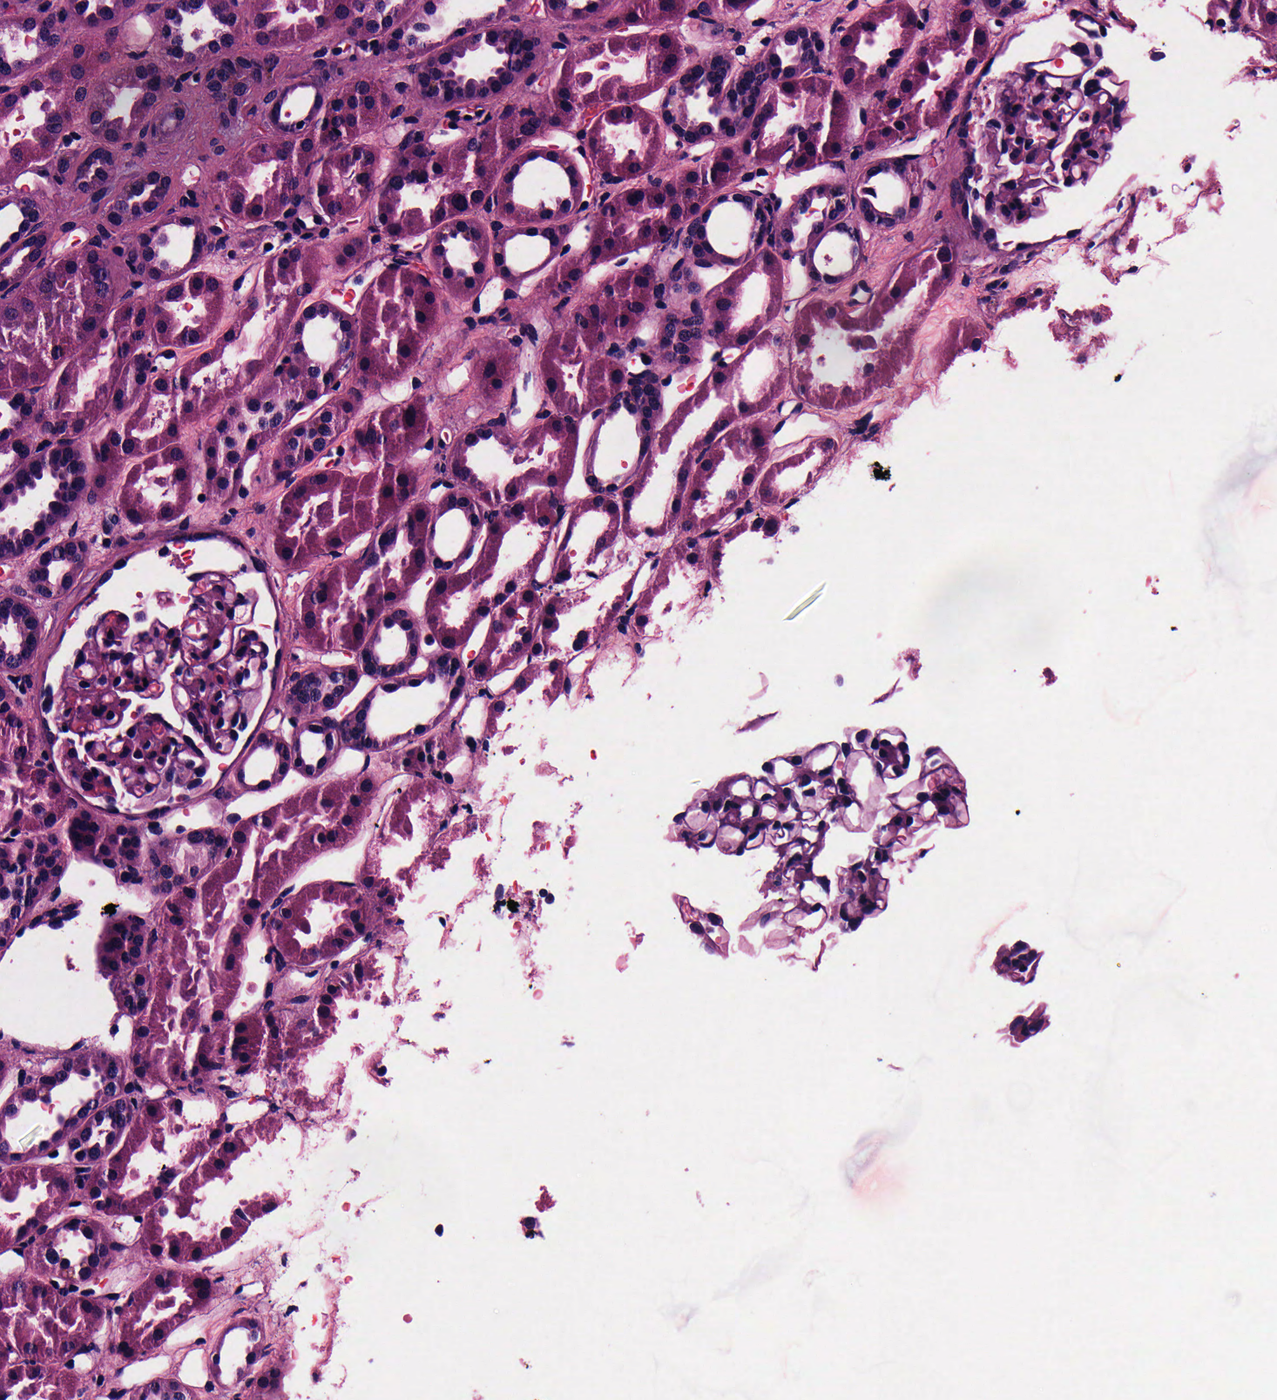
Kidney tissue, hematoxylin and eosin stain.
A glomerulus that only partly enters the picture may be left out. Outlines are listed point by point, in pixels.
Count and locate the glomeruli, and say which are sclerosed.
One normal glomerulus.
Normal:
- (229, 516) (179, 520) (131, 542) (61, 609) (41, 651) (34, 712) (43, 756) (108, 831) (158, 831) (206, 811) (277, 724) (297, 652) (297, 586) (275, 542)